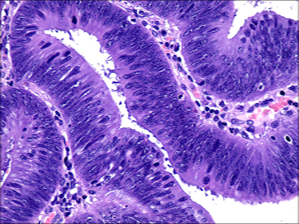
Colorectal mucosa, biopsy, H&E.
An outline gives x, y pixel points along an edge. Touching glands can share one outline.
Epithelium:
(6, 88) (0, 91) (0, 223) (35, 223) (63, 176) (62, 152) (46, 104) (29, 91)
(23, 0) (11, 26) (12, 71) (50, 96) (67, 127) (76, 176) (96, 199) (65, 223) (214, 223) (164, 169) (156, 145) (120, 126) (114, 100) (87, 62) (47, 29) (97, 37) (114, 62) (128, 112) (162, 143) (186, 183) (243, 203) (298, 195) (298, 136) (282, 130) (246, 139) (200, 120) (132, 15) (108, 0)
(127, 0) (168, 20) (193, 80) (216, 98) (257, 99) (298, 81) (298, 21) (262, 11) (228, 38) (231, 0)
Impression: high-grade dysplasia (intraepithelial neoplasia).